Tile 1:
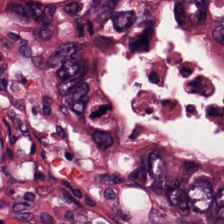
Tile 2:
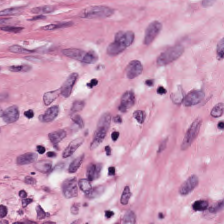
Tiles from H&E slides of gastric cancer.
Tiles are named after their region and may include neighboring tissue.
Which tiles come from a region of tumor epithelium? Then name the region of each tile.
Tile 1.
Tile 1: tumor epithelium.
Tile 2: stroma.